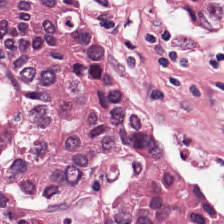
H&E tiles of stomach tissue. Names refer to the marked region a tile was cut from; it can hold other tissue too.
Tumor epithelium.
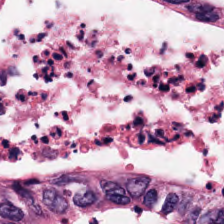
Debris.